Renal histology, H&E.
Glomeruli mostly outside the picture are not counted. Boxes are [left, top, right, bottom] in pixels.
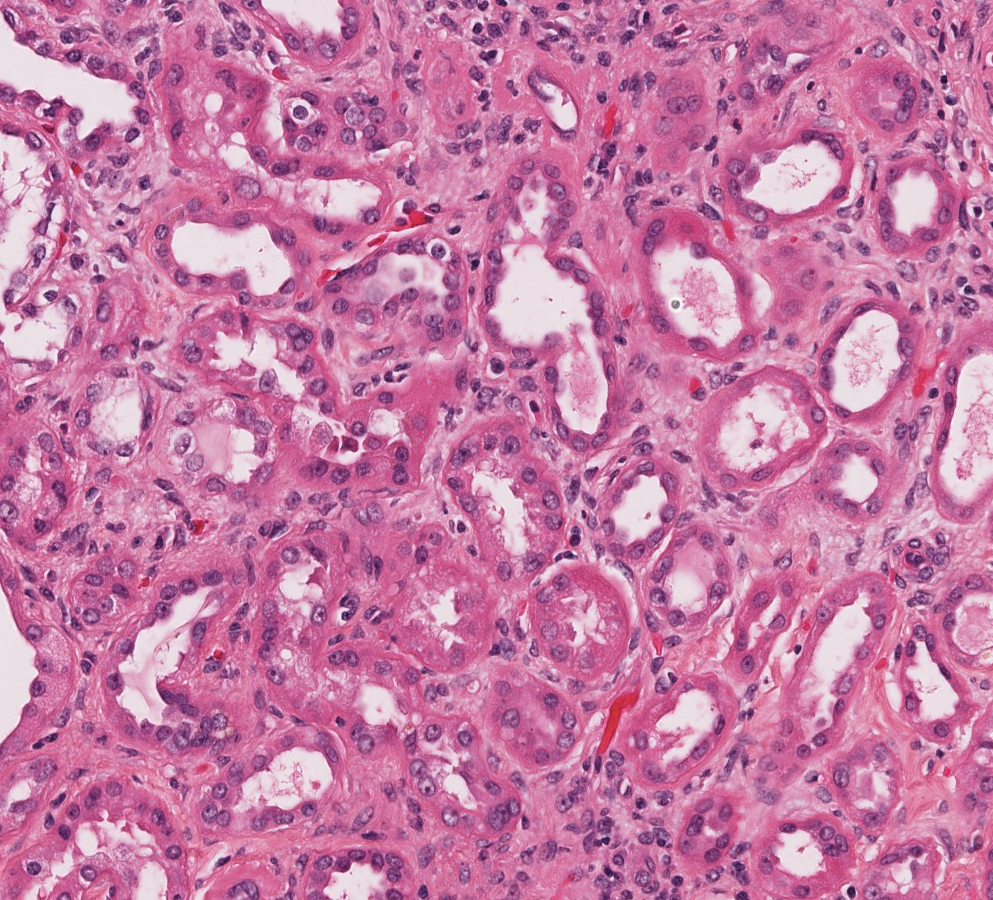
No glomeruli in this field.